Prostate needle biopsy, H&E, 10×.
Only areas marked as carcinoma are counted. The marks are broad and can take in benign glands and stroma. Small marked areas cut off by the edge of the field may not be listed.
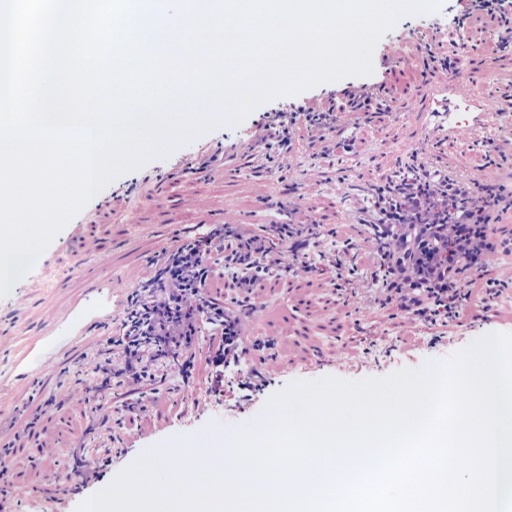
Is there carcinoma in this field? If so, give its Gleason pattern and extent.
Yes: prostatic adenocarcinoma, Gleason pattern 5.
Pattern 5 in about 15% of the tissue.